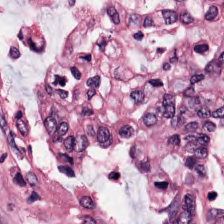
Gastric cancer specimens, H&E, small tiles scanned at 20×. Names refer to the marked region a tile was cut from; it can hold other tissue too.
Tumor epithelium.
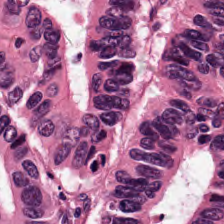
Tumor epithelium.
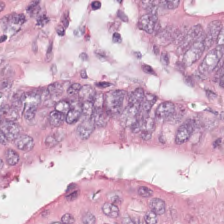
Tumor epithelium.
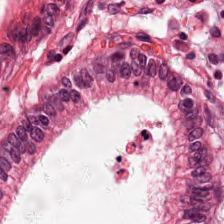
Tumor epithelium.